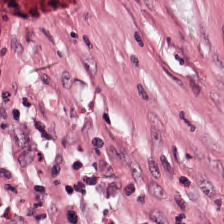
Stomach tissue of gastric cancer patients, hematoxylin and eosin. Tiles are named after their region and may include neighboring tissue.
Stroma.
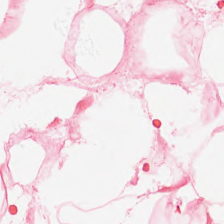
Adipose tissue.
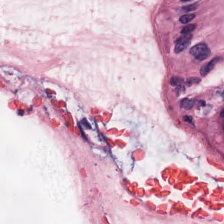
Mucus.
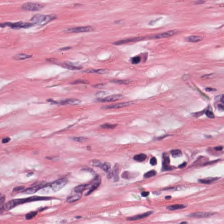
Muscle.
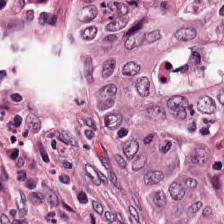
Tumor epithelium.
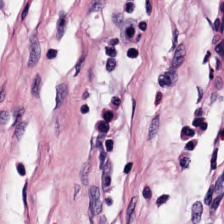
Stroma.
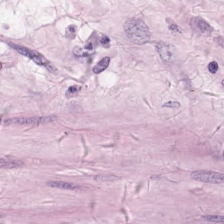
Muscle.
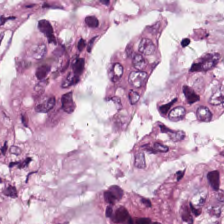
Tumor epithelium.